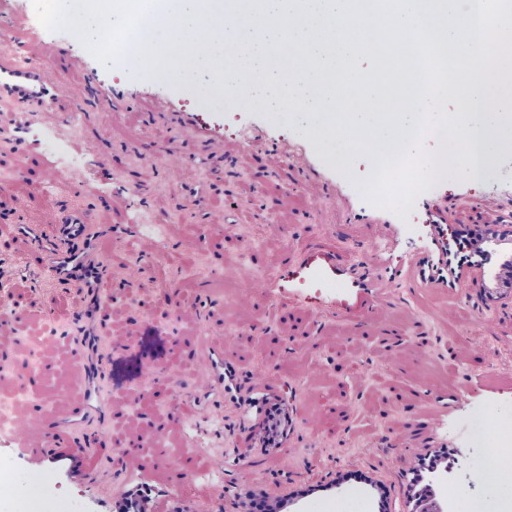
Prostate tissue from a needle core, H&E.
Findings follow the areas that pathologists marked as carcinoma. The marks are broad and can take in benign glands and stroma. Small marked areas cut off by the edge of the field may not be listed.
Benign prostatic tissue; no carcinoma.